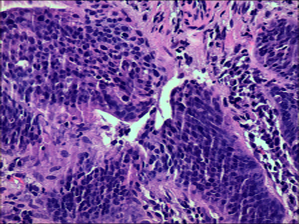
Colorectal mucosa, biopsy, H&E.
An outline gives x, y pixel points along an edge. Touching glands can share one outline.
Tumor epithelium:
0,12 0,77 41,108 77,102 129,121 146,112 162,72 121,8 75,0 80,7
0,88 0,146 13,155 36,138 40,129 37,118 30,117
128,142 119,138 105,155 109,163 104,169 94,167 87,153 78,155 64,177 56,181 48,200 48,210 55,223 85,223 107,213 122,199 128,165 137,158
173,89 172,117 156,128 154,108 139,141 155,170 185,186 194,184 239,223 282,223 283,207 264,185 261,164 232,128 225,98 192,80
272,19 255,42 253,74 281,111 281,134 298,169 298,22
Diagnosis: colorectal adenocarcinoma.